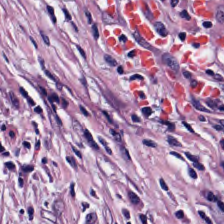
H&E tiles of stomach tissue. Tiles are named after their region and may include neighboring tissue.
Tissue class: stroma.
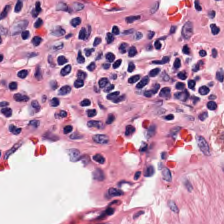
Tissue class: lymphocyte aggregate.
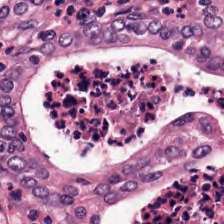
Tissue class: tumor epithelium.
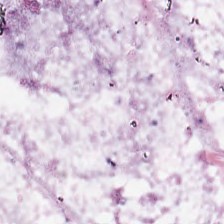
Tissue class: mucin.